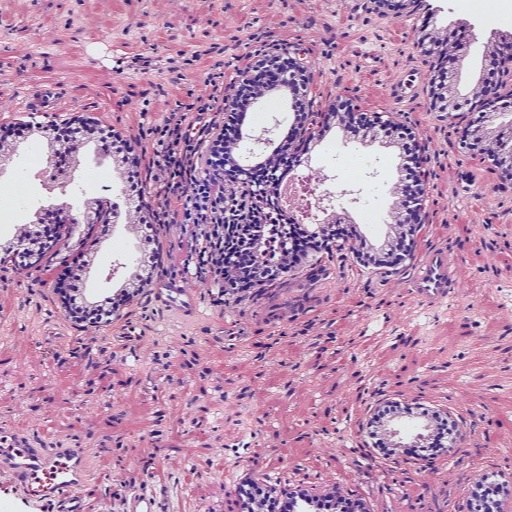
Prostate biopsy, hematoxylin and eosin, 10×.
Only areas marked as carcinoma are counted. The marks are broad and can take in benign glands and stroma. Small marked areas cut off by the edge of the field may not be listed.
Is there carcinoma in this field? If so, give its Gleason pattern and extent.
Benign prostatic tissue; no carcinoma.